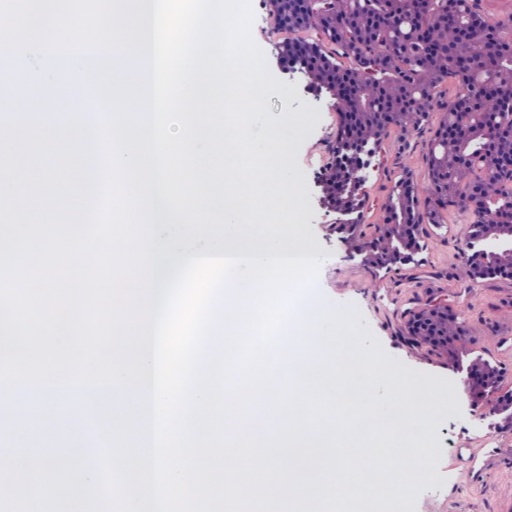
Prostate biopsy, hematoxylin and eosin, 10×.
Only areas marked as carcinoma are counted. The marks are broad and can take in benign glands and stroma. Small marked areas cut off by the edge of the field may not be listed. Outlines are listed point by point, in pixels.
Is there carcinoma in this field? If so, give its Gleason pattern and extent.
Yes: prostatic adenocarcinoma, Gleason pattern 4.
Pattern 4 in about 85% of the tissue.
No cribriform glands.
Pattern 4:
(269, 0) (285, 68) (329, 95) (329, 225) (369, 278) (443, 275) (392, 332) (489, 413) (511, 342) (511, 0)